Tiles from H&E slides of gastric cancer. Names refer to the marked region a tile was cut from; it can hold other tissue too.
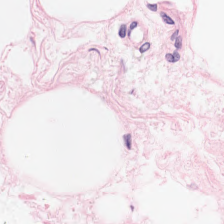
Tissue type: adipose tissue.
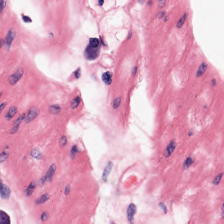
Tissue type: smooth muscle.